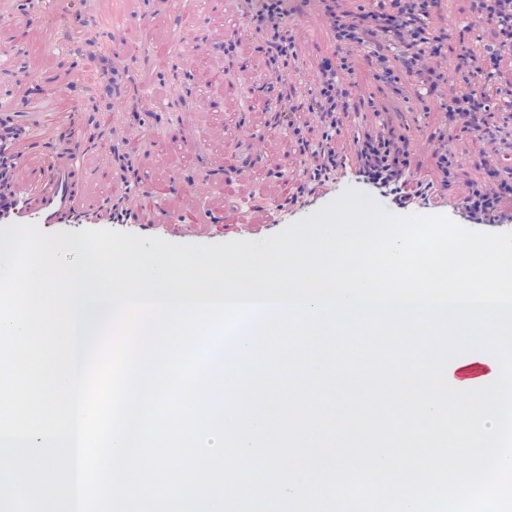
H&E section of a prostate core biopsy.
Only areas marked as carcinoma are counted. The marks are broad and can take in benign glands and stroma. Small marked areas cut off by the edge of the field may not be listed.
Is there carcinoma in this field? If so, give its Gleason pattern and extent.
No carcinoma. Benign prostate.